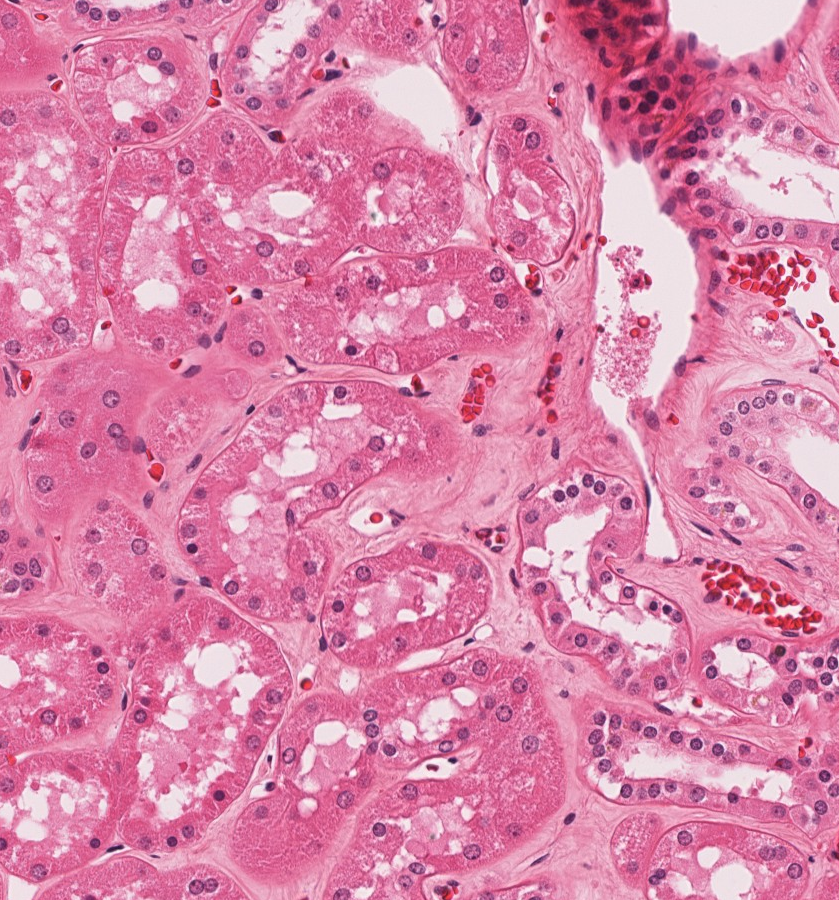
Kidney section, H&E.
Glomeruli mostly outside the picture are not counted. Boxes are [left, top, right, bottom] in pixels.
No glomeruli in this field.